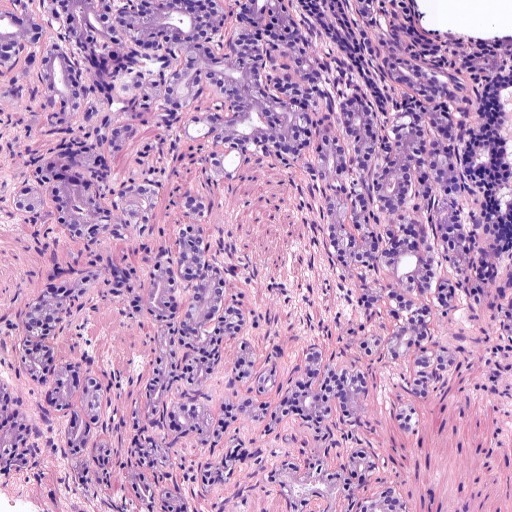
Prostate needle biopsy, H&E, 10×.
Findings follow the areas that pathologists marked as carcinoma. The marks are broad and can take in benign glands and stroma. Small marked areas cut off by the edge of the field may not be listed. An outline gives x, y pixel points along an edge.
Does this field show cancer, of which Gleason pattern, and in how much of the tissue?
Yes: adenocarcinoma, Gleason pattern 4.
Pattern 4 in about 70% of the tissue.
Pattern 4:
(0, 10) (0, 63) (39, 52) (70, 135) (46, 210) (78, 262) (13, 359) (63, 459) (118, 457) (144, 511) (403, 511) (389, 454) (439, 394) (440, 262) (372, 94) (284, 0)